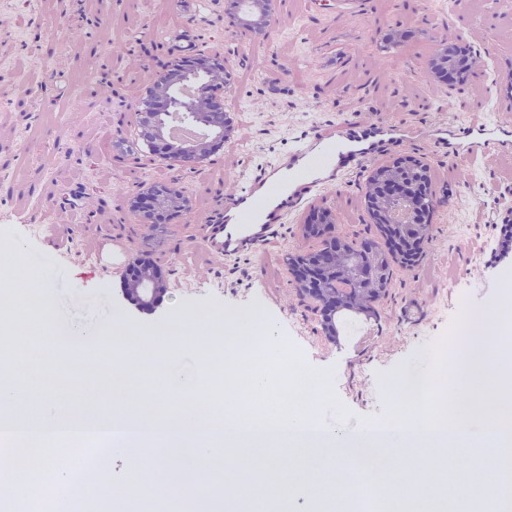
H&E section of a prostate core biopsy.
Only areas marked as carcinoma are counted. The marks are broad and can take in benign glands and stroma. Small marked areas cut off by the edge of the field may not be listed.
Adenocarcinoma of the prostate, Gleason pattern 3 in about 45% of the tissue.